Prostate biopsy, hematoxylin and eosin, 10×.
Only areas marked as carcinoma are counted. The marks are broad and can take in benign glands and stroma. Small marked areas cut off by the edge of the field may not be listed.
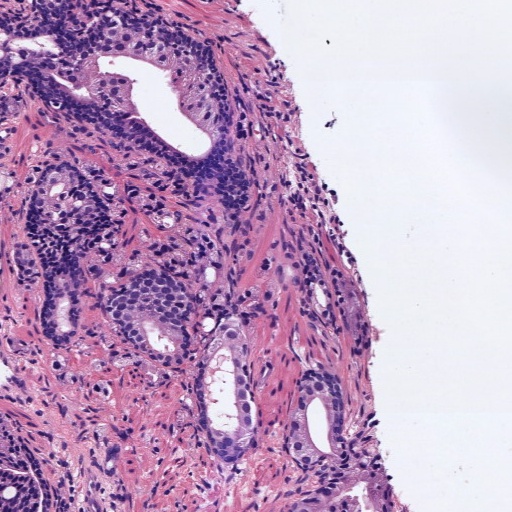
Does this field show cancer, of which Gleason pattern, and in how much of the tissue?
Yes: prostatic adenocarcinoma, Gleason pattern 4.
Pattern 4 in under 5% of the tissue.